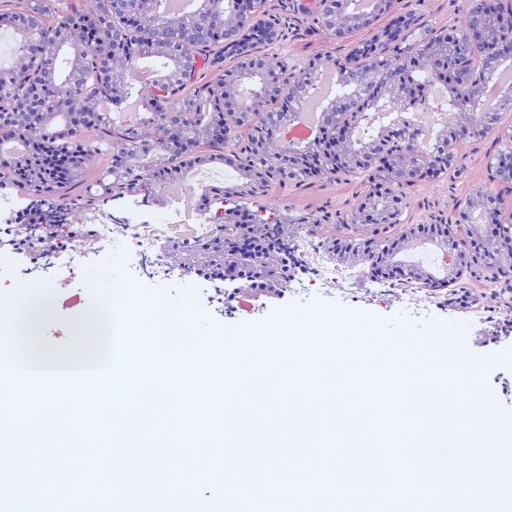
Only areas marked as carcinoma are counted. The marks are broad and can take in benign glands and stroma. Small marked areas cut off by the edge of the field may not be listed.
Prostate biopsy, hematoxylin and eosin, 10×.
Prostatic adenocarcinoma, Gleason pattern 3 in nearly all of the tissue.